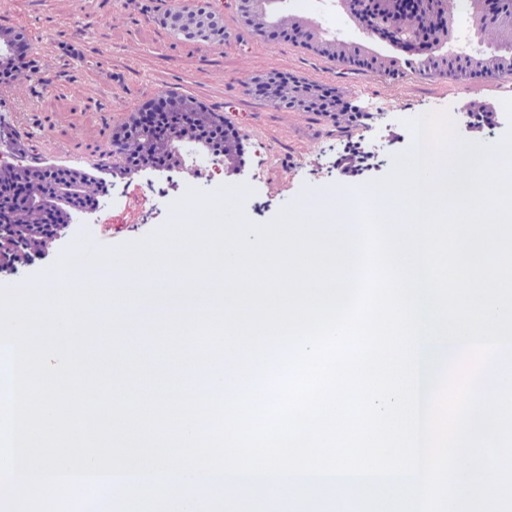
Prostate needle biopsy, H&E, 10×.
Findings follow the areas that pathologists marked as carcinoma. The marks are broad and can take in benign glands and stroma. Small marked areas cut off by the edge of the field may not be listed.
Adenocarcinoma, Gleason pattern 4 in about 55% of the tissue.